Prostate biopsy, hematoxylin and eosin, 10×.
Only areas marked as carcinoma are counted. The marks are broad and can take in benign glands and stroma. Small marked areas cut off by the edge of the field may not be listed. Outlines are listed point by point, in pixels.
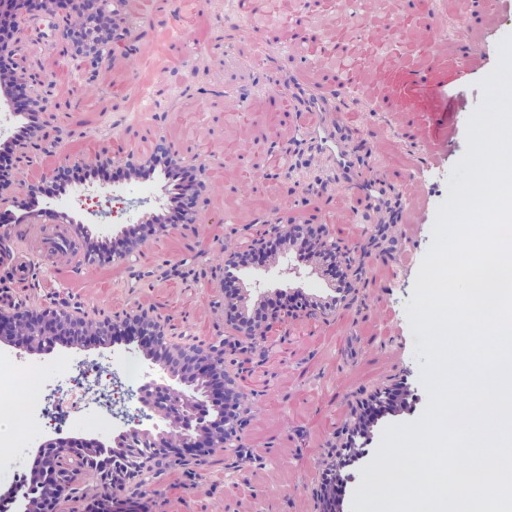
No carcinoma. Benign prostate.